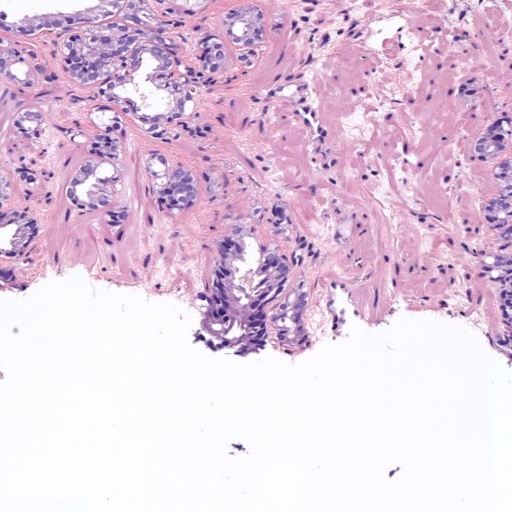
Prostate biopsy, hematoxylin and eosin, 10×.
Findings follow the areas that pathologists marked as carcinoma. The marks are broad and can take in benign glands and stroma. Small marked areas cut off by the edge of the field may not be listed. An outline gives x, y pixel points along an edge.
Adenocarcinoma of the prostate, Gleason pattern 4 in under 5% of the tissue.
Cribriform pattern: absent.
Pattern 4:
(511, 103) (507, 115) (497, 115) (484, 122) (471, 141) (474, 158) (494, 166) (490, 175) (495, 188) (484, 203) (482, 219) (492, 233) (502, 233) (511, 226)